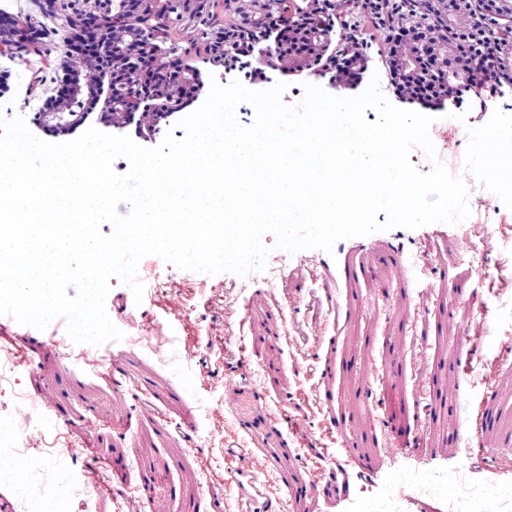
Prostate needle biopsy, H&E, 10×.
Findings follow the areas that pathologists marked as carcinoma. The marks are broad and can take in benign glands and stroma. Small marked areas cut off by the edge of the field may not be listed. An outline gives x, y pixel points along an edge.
Prostatic adenocarcinoma, Gleason pattern 4 in about 15% of the tissue.
Pattern 4:
147,0 144,31 165,54 220,62 303,28 342,33 402,71 411,106 436,114 474,99 471,123 491,102 511,112 511,0